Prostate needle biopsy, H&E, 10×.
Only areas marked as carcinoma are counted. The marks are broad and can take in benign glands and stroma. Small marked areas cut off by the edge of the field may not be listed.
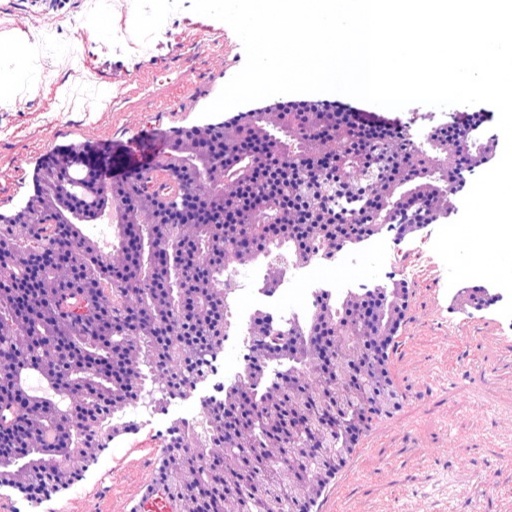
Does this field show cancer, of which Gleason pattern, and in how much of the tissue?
Yes: prostatic adenocarcinoma, Gleason pattern 4.
Pattern 4 in about 60% of the tissue.